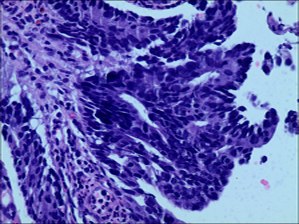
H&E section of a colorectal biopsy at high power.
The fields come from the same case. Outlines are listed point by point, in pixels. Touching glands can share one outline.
Tumor epithelium in the picture above:
0,101 0,130 11,148 31,217 35,223 64,223 58,207 62,204 58,177 42,156 44,149 40,138 29,128 32,115 29,101 25,97 10,104
0,161 0,223 20,223 12,199 8,177 3,163
60,0 55,8 66,22 58,29 67,42 84,45 87,40 93,54 100,46 125,54 156,37 164,41 136,63 103,75 95,69 75,86 93,129 88,138 95,156 124,184 119,188 123,223 185,223 140,189 136,178 179,207 201,209 221,193 233,160 247,162 252,148 269,140 278,120 271,109 256,133 246,121 238,122 241,115 228,90 245,78 253,45 224,52 219,46 234,30 235,5 231,0 139,0 154,8 189,3 200,10 190,22 180,21 180,15 154,22 103,0
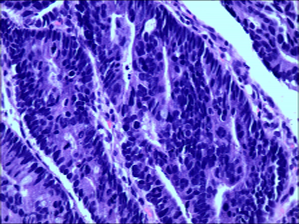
Tumor epithelium in the picture above:
0,0 18,110 96,223 147,219 103,153 89,52 123,115 126,166 162,223 264,222 287,177 281,148 258,121 248,129 243,93 158,0
0,123 0,223 83,223 59,180 39,167 28,147
220,0 250,35 264,65 298,90 298,0
Impression: colorectal adenocarcinoma.